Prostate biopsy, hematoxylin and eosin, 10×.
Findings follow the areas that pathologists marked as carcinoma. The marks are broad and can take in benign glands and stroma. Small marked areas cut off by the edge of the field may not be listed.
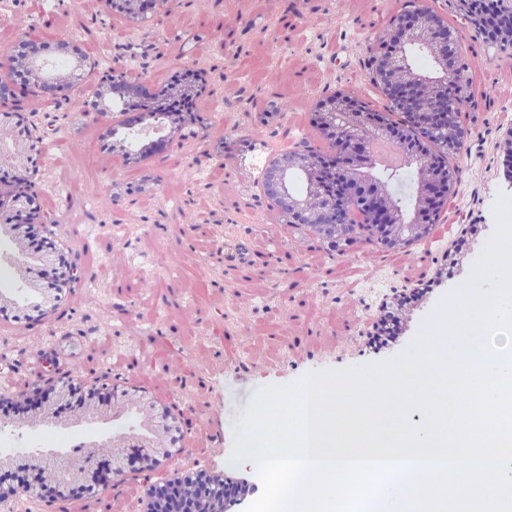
Prostatic adenocarcinoma, Gleason pattern 3 in about 5% of the tissue.